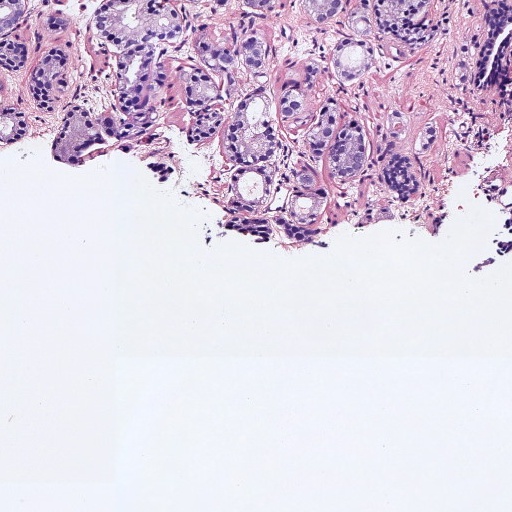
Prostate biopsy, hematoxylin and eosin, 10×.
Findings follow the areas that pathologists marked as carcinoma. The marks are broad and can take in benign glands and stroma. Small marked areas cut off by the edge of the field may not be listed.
Adenocarcinoma, Gleason pattern 3 in about 25% of the tissue.